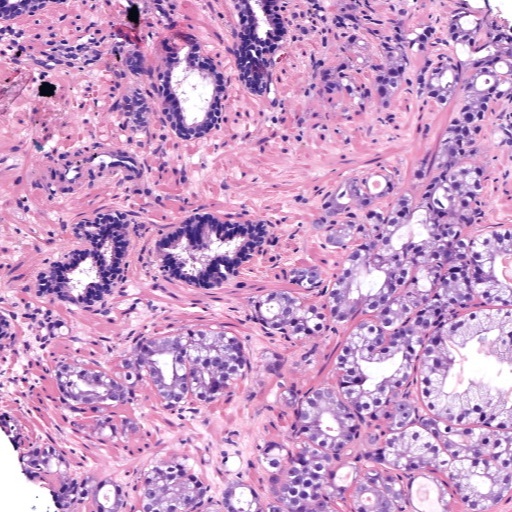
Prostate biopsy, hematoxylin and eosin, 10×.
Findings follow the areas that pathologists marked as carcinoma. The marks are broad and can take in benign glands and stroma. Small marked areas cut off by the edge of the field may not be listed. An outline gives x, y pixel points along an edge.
Adenocarcinoma of the prostate, Gleason pattern 4 in about 35% and pattern 3 in under 5% of the tissue.
Pattern 4:
511,30 481,38 484,14 461,6 441,26 381,31 369,83 389,110 417,98 437,55 457,56 455,115 435,162 399,190 387,166 331,183 310,222 312,259 284,267 278,289 256,290 255,326 182,323 134,342 166,441 119,511 408,511 401,486 415,468 435,472 469,507 494,511 511,499 511,430 435,423 408,377 431,326 476,300 464,266 487,183 472,156 488,109 511,98
Pattern 3:
511,224 477,235 469,279 483,304 439,323 423,344 414,396 435,422 511,429 511,384 489,386 457,372 470,356 511,367